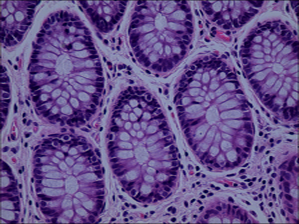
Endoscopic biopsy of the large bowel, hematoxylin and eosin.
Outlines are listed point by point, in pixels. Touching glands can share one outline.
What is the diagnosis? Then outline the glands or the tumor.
Benign colorectal glands without dysplasia.
Glands:
(39, 0) (0, 0) (0, 42) (13, 45) (21, 38)
(2, 66) (0, 66) (0, 128) (4, 123) (8, 106) (8, 77)
(0, 159) (0, 223) (17, 223) (19, 204) (16, 180) (8, 165)
(61, 12) (42, 25) (33, 43) (30, 89) (40, 114) (52, 123) (78, 126) (94, 111) (103, 76) (87, 28)
(44, 139) (33, 163) (46, 223) (93, 223) (104, 195) (99, 161) (83, 139) (72, 135)
(79, 0) (87, 10) (93, 23) (100, 31) (104, 32) (111, 29) (123, 12) (127, 0)
(129, 87) (112, 116) (109, 157) (123, 187) (147, 203) (169, 195) (177, 150) (151, 94)
(138, 0) (128, 30) (132, 52) (141, 64) (165, 71) (182, 59) (184, 46) (190, 41) (191, 11) (185, 0)
(205, 57) (182, 76) (174, 102) (201, 161) (229, 169) (250, 151) (250, 116) (235, 75) (219, 58)
(245, 210) (228, 204) (208, 210) (204, 216) (196, 219) (196, 223) (250, 223)
(202, 5) (211, 20) (229, 28) (244, 23) (256, 12) (262, 0) (202, 0)
(259, 23) (239, 51) (244, 72) (274, 111) (281, 109) (285, 118) (298, 120) (298, 41) (283, 25)
(295, 156) (286, 160) (279, 167) (281, 169) (280, 201) (286, 214) (286, 223) (298, 223) (298, 157)